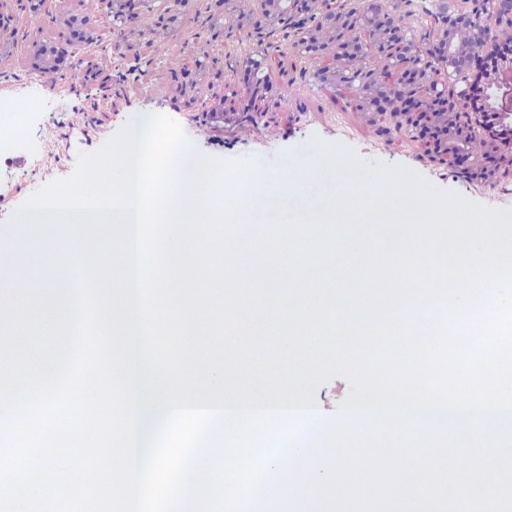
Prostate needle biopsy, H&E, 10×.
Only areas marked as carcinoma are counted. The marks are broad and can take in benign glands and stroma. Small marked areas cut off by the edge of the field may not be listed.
Adenocarcinoma, Gleason pattern 4 in about 70% of the tissue.